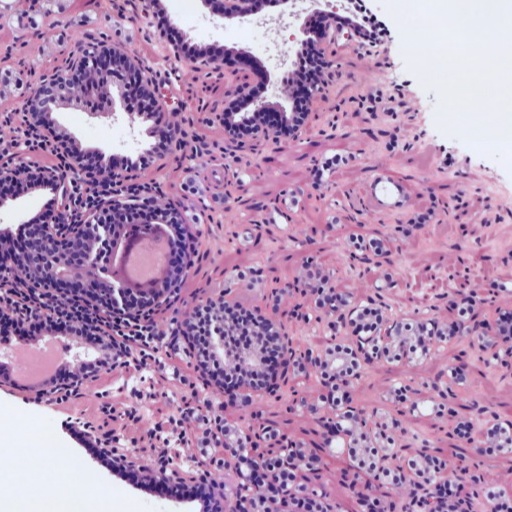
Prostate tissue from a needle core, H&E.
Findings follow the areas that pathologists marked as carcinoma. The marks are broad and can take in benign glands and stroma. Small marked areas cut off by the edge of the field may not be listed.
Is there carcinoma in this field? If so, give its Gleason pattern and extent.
Yes: adenocarcinoma of the prostate, Gleason pattern 4.
Pattern 4 in about 15% of the tissue.